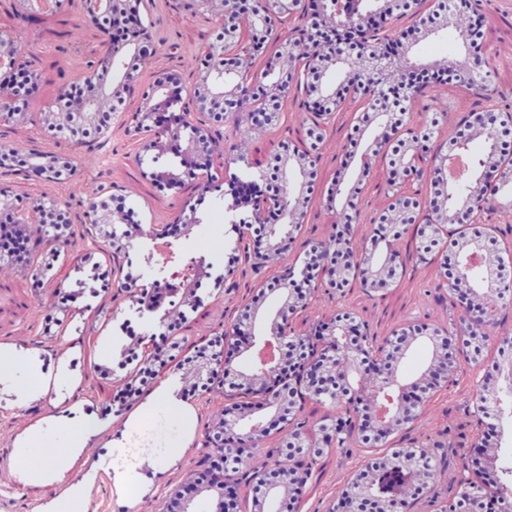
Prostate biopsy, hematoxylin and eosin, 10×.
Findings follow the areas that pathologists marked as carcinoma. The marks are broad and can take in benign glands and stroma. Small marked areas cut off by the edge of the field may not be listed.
Prostatic adenocarcinoma, Gleason pattern 3 in about 55% and pattern 4 in about 15% of the tissue.